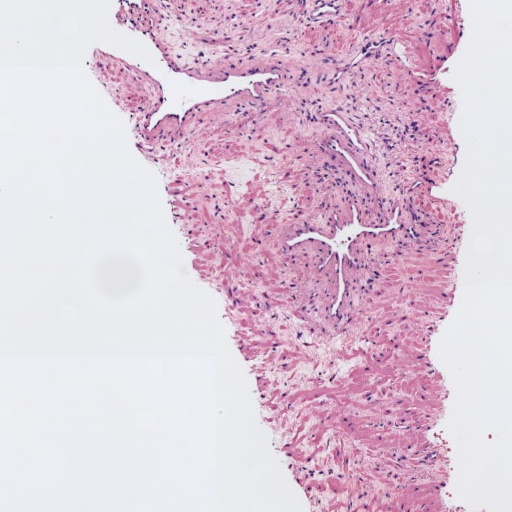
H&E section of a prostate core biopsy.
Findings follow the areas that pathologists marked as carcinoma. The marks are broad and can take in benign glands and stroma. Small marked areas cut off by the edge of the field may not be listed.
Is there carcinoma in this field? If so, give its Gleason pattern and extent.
No carcinoma. Benign prostate.